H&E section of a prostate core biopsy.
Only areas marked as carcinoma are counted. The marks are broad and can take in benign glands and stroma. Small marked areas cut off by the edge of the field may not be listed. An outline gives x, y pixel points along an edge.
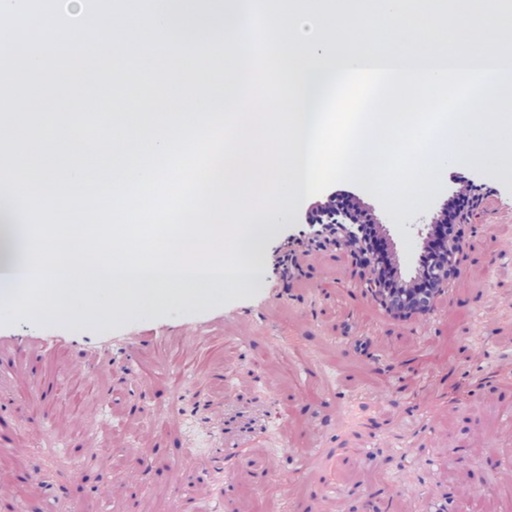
No carcinoma. Benign prostate.